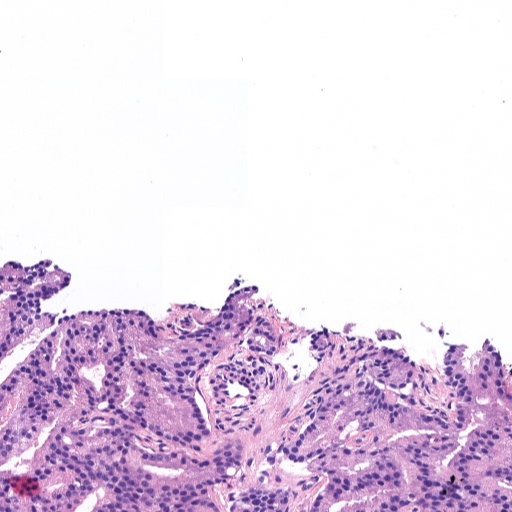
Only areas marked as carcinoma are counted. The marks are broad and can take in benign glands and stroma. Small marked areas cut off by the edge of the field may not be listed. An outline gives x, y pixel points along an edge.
Prostate needle biopsy, H&E, 10×.
Adenocarcinoma of the prostate, Gleason pattern 4 in about 90% of the tissue.
No cribriform glands.
Pattern 4:
0,304 0,511 511,511 505,369 273,324 70,332